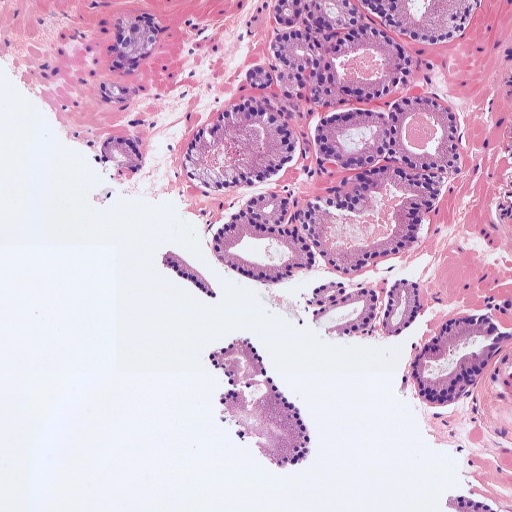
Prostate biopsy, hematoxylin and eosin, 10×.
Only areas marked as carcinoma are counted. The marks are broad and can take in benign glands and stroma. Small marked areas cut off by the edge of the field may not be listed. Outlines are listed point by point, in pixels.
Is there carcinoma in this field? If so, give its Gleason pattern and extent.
Yes: adenocarcinoma of the prostate, Gleason pattern 3.
Pattern 3 in about 70% of the tissue.
Pattern 3:
(112, 0) (92, 127) (114, 186) (177, 196) (209, 255) (301, 322) (407, 338) (403, 378) (428, 408) (493, 375) (511, 331) (465, 307) (440, 261) (471, 139) (453, 87) (419, 62) (471, 45) (496, 0)